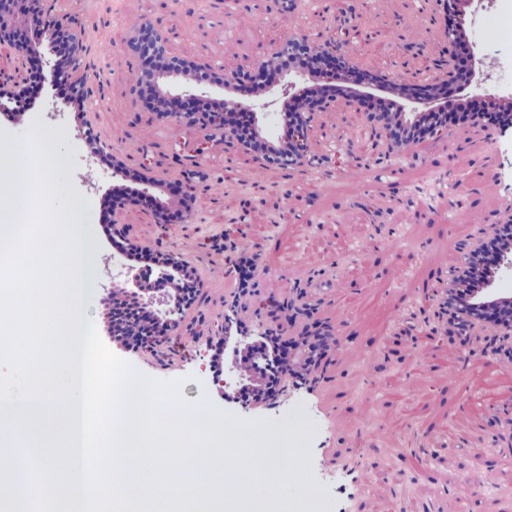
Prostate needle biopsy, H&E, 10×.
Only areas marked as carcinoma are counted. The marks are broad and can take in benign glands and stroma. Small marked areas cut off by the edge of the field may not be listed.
No carcinoma. Benign prostate.